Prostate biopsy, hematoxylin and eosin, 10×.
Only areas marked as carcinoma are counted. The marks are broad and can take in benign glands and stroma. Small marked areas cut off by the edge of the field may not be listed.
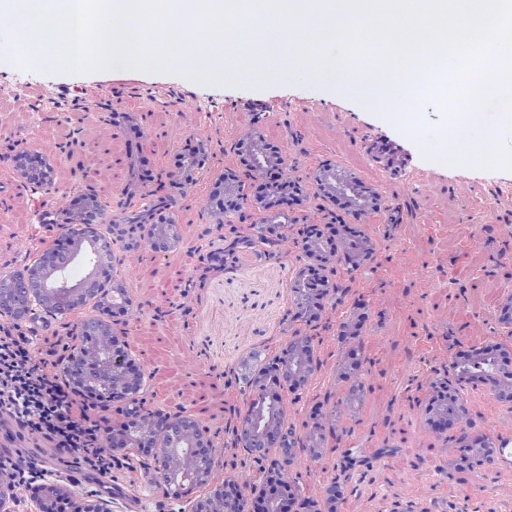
Adenocarcinoma of the prostate, Gleason pattern 3 in about 55% of the tissue.